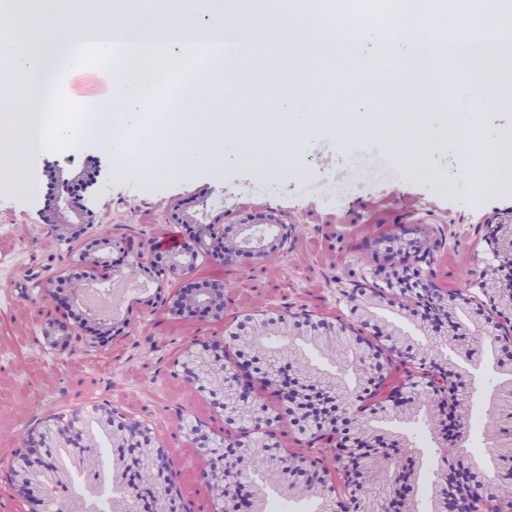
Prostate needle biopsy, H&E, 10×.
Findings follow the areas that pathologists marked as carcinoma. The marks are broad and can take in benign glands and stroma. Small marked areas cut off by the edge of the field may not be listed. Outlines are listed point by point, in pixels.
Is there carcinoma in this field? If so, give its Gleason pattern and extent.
Yes: prostatic adenocarcinoma, Gleason pattern 3.
Pattern 3 in about 20% of the tissue.
Pattern 3:
0,371 28,353 43,352 53,360 72,358 80,335 95,349 119,353 155,314 166,314 179,324 202,325 223,312 233,297 223,283 210,281 215,268 268,272 299,252 303,240 296,245 294,230 301,230 289,227 288,216 216,200 217,193 200,187 156,215 157,236 134,230 96,239 106,224 95,208 86,205 83,192 98,171 97,160 82,157 55,164 41,174 41,202 31,207 28,220 0,216 0,228 52,256 50,279 22,303 41,319 25,332 24,348 0,357